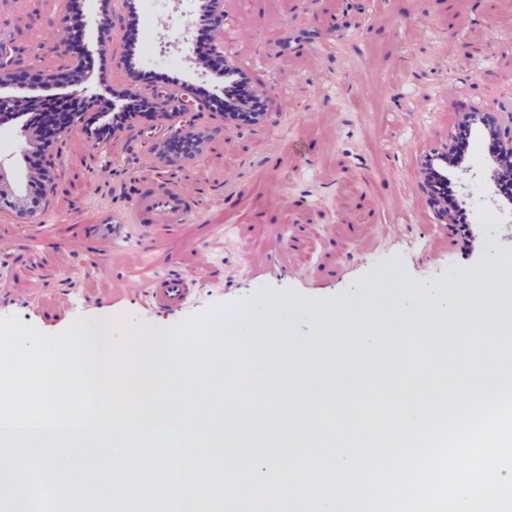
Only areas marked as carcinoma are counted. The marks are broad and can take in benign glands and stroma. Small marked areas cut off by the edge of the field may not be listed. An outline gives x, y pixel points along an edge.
Prostate needle biopsy, H&E, 10×.
Benign prostatic tissue; no carcinoma.